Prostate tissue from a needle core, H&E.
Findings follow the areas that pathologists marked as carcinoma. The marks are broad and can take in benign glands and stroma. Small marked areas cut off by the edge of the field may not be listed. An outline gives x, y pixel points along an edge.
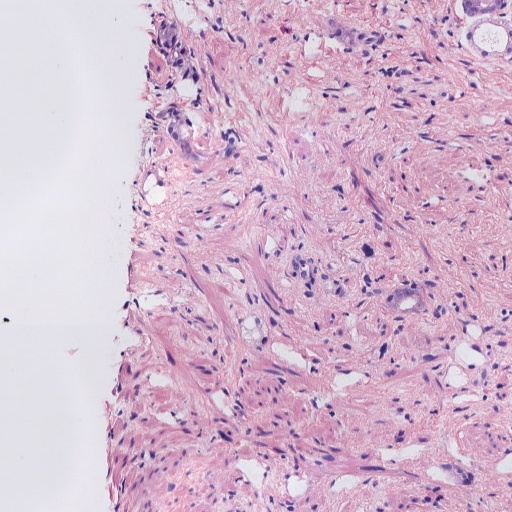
Adenocarcinoma of the prostate, Gleason pattern 5 in about 5% and pattern 3 in under 5% of the tissue.
Pattern 5:
430,301 418,292 417,282 408,274 368,277 377,250 365,239 356,242 350,254 336,262 310,254 289,254 281,261 281,269 296,289 301,306 325,314 324,319 312,319 306,328 298,330 298,337 359,350 361,333 377,344 378,351 386,351 424,311 425,316
Pattern 3:
318,19 320,34 331,47 352,60 383,51 396,34 429,30 447,20 453,22 456,44 463,55 511,61 511,16 501,12 506,0 448,0 447,8 437,18 426,23 400,26 393,33 378,38 361,34 357,24 344,13 344,0 326,0 325,15
426,464 426,482 455,511 511,511 511,479 479,476 438,460